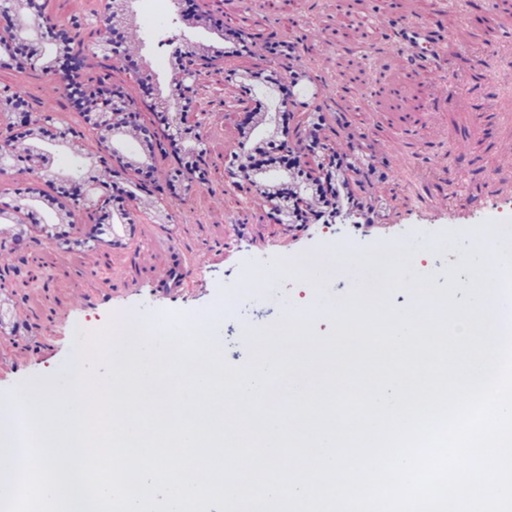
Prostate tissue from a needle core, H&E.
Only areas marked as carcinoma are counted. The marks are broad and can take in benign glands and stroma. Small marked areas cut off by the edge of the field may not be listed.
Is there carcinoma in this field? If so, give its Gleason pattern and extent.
Yes: adenocarcinoma, Gleason pattern 4.
Pattern 4 in about 45% of the tissue.
No cribriform glands.